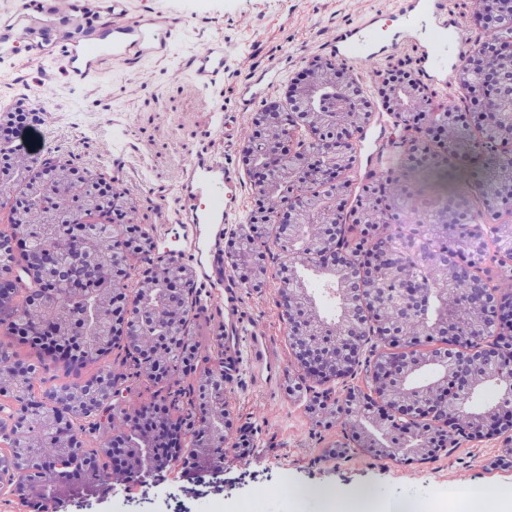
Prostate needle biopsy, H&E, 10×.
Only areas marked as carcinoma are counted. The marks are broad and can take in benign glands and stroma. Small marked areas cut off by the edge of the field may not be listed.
Prostatic adenocarcinoma, Gleason pattern 4 in about 75% of the tissue.
No cribriform glands.